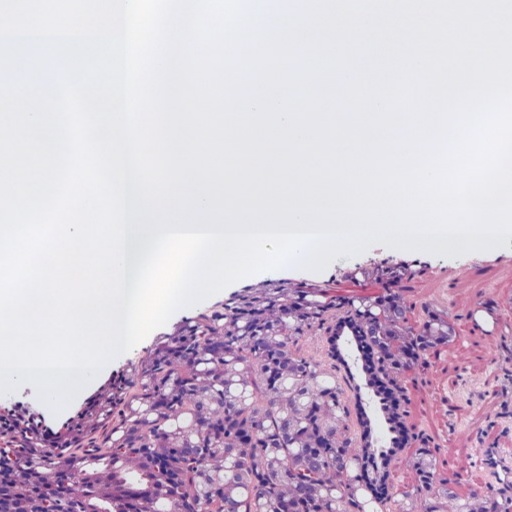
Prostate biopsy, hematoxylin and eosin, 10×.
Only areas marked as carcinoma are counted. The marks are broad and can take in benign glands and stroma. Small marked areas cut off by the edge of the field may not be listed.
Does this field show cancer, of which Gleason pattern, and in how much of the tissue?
Yes: adenocarcinoma, Gleason pattern 4.
Pattern 4 in about 75% of the tissue.